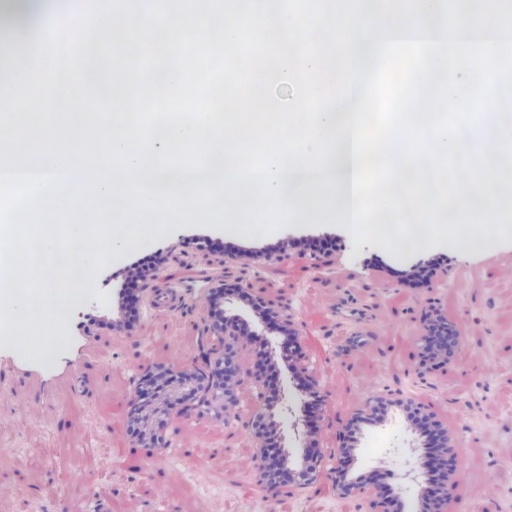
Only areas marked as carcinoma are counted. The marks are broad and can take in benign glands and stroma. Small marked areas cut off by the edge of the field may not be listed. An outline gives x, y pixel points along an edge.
H&E section of a prostate core biopsy.
Benign prostatic tissue; no carcinoma.